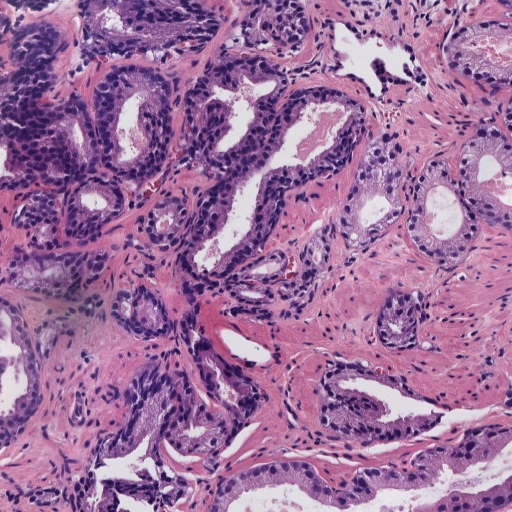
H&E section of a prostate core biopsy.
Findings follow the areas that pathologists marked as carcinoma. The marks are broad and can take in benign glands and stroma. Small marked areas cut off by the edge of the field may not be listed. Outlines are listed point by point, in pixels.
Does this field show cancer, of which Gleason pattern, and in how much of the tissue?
Yes: adenocarcinoma of the prostate, Gleason pattern 3.
Pattern 3 in about 75% of the tissue.
Pattern 3:
0,0 0,452 30,430 77,333 115,320 161,345 70,463 2,491 6,511 183,511 185,489 197,511 484,511 511,495 511,381 465,393 367,357 320,368 317,393 332,403 309,418 332,452 394,448 332,474 273,456 229,467 267,421 269,395 222,343 225,322 305,311 398,217 427,275 387,302 377,346 385,361 417,350 433,288 485,231 511,238 511,0 484,0 432,40 436,67 474,88 453,141 408,163 402,135 283,244 269,237 293,197 347,167 385,120 368,93 283,84 305,52 298,0 231,0 228,19 188,0 81,0 61,23 74,0